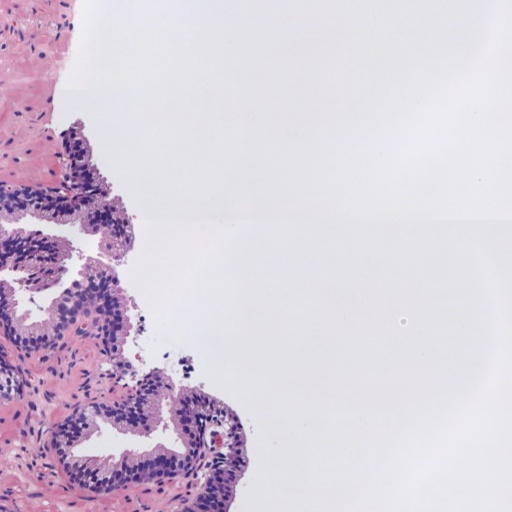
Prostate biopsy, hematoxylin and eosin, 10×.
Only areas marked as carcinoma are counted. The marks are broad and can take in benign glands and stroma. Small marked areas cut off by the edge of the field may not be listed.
No carcinoma. Benign prostate.